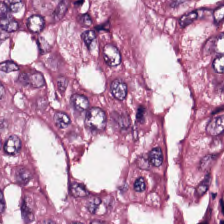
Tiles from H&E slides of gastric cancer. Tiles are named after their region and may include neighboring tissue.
Tissue type: tumor epithelium.
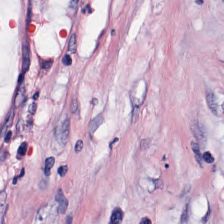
Tissue type: stroma.